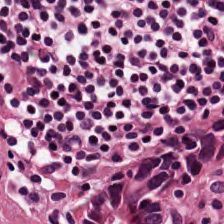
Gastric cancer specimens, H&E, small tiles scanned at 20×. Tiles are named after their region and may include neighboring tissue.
Region of lymphocyte aggregate.
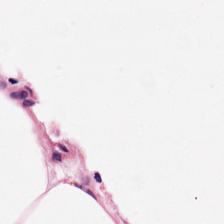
Region of adipose tissue.
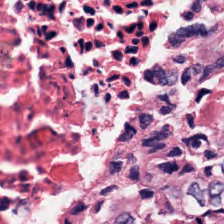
Region of debris.
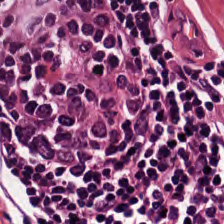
Region of lymphocyte aggregate.
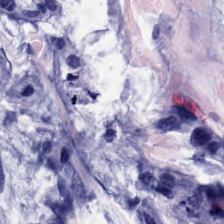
Region of mucus.
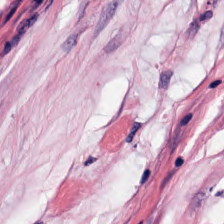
Region of stroma.